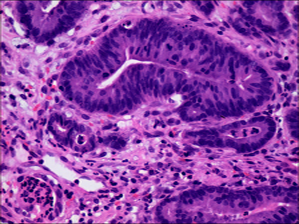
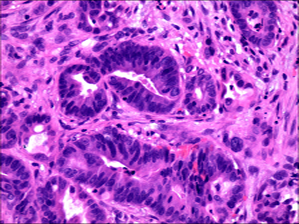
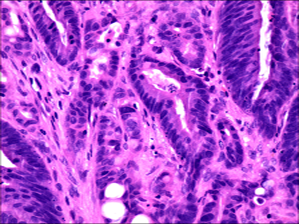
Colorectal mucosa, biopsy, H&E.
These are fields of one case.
This is adenocarcinoma.